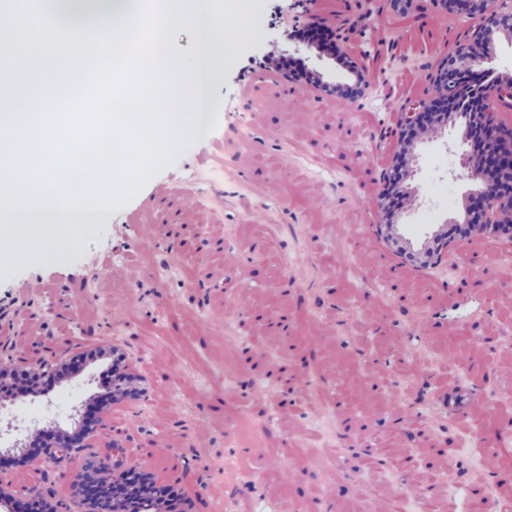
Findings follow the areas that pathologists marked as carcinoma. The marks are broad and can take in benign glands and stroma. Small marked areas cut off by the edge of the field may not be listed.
Prostate tissue from a needle core, H&E.
No carcinoma. Benign prostate.